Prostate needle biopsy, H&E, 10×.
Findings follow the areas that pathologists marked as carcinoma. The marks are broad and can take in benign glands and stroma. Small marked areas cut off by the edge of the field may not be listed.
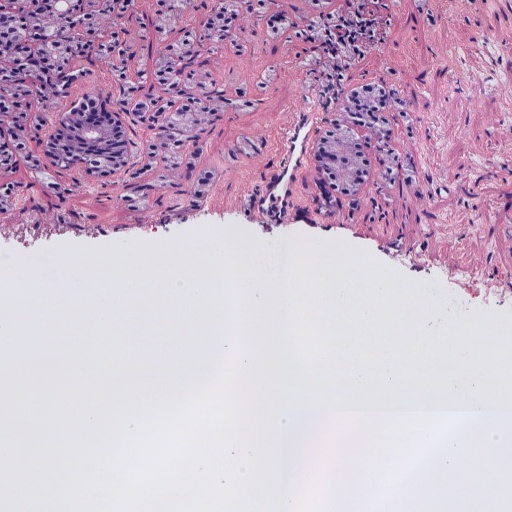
Diagnosis: prostatic adenocarcinoma
Gleason pattern 5: about 55% of the tissue